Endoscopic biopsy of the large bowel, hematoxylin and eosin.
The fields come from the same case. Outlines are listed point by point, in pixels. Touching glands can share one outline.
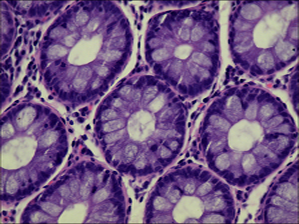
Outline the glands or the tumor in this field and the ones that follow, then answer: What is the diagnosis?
Glands in the picture above:
(0, 55) (8, 50) (11, 43) (13, 24) (8, 13) (9, 8) (16, 14) (27, 17) (43, 16) (47, 11) (58, 12) (66, 0) (0, 0)
(0, 67) (0, 106) (2, 106) (12, 93) (12, 87) (8, 76)
(41, 105) (24, 102) (0, 118) (2, 200) (20, 199) (36, 190) (66, 152) (64, 127)
(123, 195) (107, 170) (81, 162) (28, 203) (21, 223) (123, 223)
(109, 0) (80, 0) (47, 30) (41, 67) (53, 93) (80, 103) (103, 94) (120, 71) (130, 34)
(152, 76) (129, 79) (105, 98) (96, 116) (99, 147) (106, 160) (133, 176) (167, 165) (183, 142) (182, 102)
(158, 13) (147, 29) (146, 60) (162, 79) (193, 97) (211, 85) (218, 45) (211, 14) (191, 9)
(147, 203) (147, 223) (230, 223) (234, 215) (228, 186) (206, 171) (189, 167) (162, 178)
(246, 85) (216, 99) (200, 128) (208, 165) (235, 185) (248, 184) (276, 168) (295, 139) (292, 118) (262, 89)
(235, 9) (229, 26) (229, 45) (235, 62) (256, 75) (275, 71) (298, 56) (298, 0) (244, 0)
(298, 161) (270, 189) (264, 208) (264, 223) (298, 223)
(298, 63) (290, 75) (288, 90) (294, 108) (298, 114)
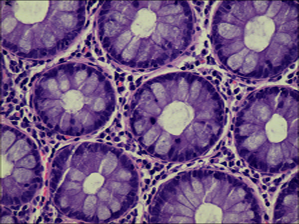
Glands in the picture above:
(0, 45) (32, 58) (65, 49) (83, 24) (85, 0) (0, 0)
(0, 124) (0, 203) (20, 205) (41, 186) (43, 167) (33, 141)
(58, 65) (44, 73) (35, 84) (33, 107) (47, 125) (63, 134) (80, 135) (101, 127) (114, 107) (110, 83) (99, 71) (85, 64)
(63, 149) (53, 160) (49, 181) (51, 199) (61, 212) (91, 223) (119, 217) (137, 192) (137, 174) (120, 148) (98, 142)
(104, 0) (98, 19) (102, 47) (123, 64) (158, 66) (187, 47) (192, 25) (187, 0)
(190, 72) (170, 72) (145, 81) (130, 103) (132, 133) (146, 151) (162, 159) (196, 156) (212, 146) (222, 131) (221, 98) (208, 81)
(150, 202) (151, 223) (260, 223) (248, 187) (219, 171) (175, 176) (160, 185)
(222, 1) (214, 17) (213, 42) (226, 68) (261, 78) (298, 59) (298, 4) (293, 0)
(289, 87) (254, 91) (237, 113) (235, 145) (240, 156) (262, 172) (298, 164) (298, 90)
(298, 173) (277, 197) (274, 211) (277, 223) (298, 223)
Benign colorectal glands without dysplasia.